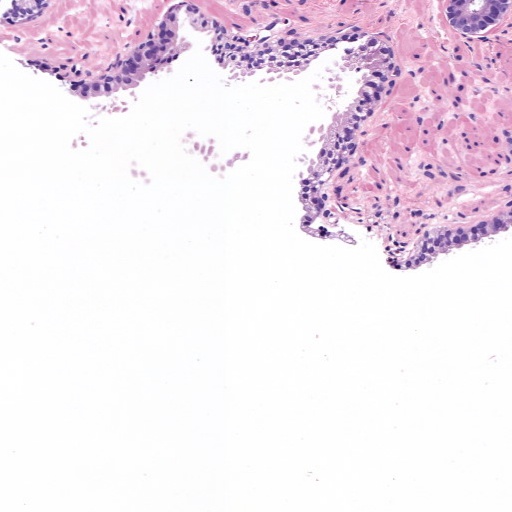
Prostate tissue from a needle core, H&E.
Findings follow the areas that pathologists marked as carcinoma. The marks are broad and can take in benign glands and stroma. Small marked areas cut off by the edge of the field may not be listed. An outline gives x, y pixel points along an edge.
Adenocarcinoma, Gleason pattern 3 in under 5% of the tissue.
Pattern 3:
443,19 448,32 456,40 474,42 481,40 507,18 511,12 511,0 447,0